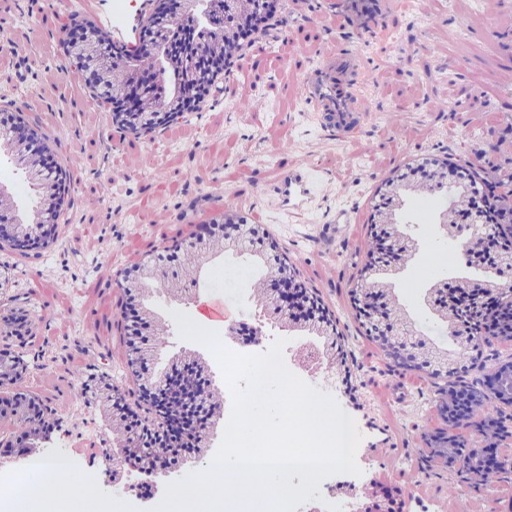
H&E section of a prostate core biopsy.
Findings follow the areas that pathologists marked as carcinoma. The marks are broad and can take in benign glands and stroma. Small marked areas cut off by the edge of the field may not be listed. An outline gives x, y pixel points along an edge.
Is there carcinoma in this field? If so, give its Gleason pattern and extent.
Yes: prostatic adenocarcinoma, Gleason pattern 4.
Pattern 4 in about 5% of the tissue.
Pattern 4:
(325, 0) (345, 18) (349, 32) (362, 37) (376, 36) (385, 15) (382, 0)
(511, 361) (471, 385) (443, 381) (433, 394) (423, 450) (443, 466) (457, 466) (475, 486) (457, 511) (511, 511)
(511, 115) (498, 122) (483, 147) (470, 156) (470, 167) (478, 167) (493, 180) (496, 196) (511, 196)